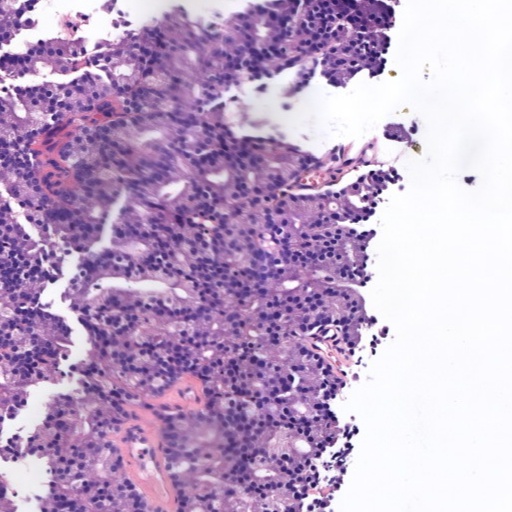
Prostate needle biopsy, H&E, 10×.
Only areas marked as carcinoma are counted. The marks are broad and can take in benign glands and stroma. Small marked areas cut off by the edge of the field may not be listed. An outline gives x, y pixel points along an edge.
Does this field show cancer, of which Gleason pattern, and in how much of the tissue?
Yes: prostatic adenocarcinoma, Gleason pattern 4.
Pattern 4 in under 5% of the tissue.
No cribriform glands.
Pattern 4:
(0, 209) (1, 410) (17, 383) (28, 374) (45, 370) (56, 362) (62, 351) (64, 336) (58, 328) (23, 318) (19, 314) (20, 307) (34, 288) (38, 262) (14, 224)